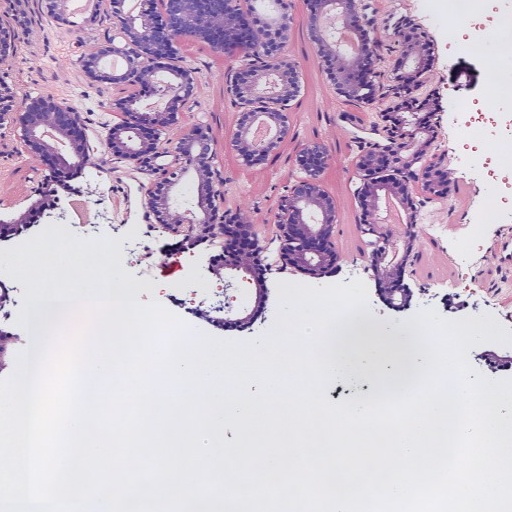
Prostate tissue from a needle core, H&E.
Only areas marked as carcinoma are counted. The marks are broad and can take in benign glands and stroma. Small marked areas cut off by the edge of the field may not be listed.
Diagnosis: adenocarcinoma
Gleason pattern 3: about 85% of the tissue